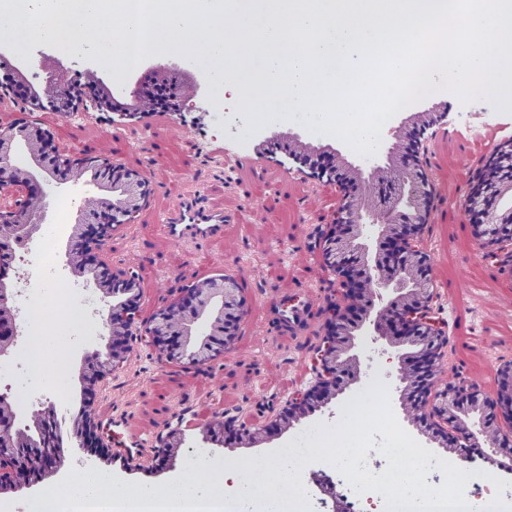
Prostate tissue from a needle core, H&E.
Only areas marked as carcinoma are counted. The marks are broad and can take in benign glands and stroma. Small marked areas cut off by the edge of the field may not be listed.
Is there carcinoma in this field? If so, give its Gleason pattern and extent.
Benign prostatic tissue; no carcinoma.